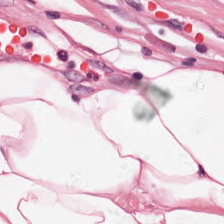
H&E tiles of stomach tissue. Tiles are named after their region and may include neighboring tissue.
Tissue class: adipose tissue.
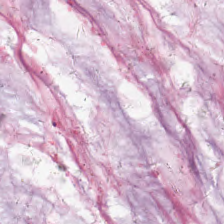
Tissue class: mucus.
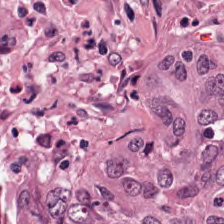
Tissue class: tumor epithelium.
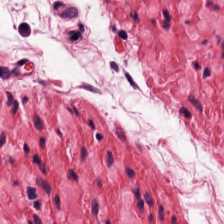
Tissue class: muscle.
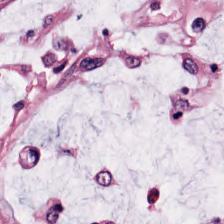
Tissue class: mucus.
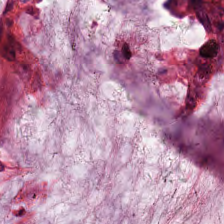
Tissue class: mucus.